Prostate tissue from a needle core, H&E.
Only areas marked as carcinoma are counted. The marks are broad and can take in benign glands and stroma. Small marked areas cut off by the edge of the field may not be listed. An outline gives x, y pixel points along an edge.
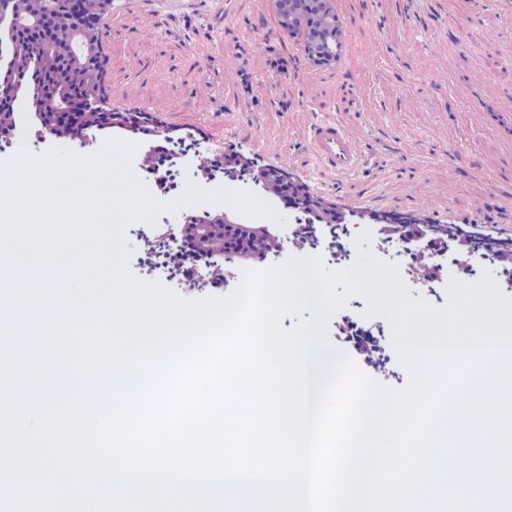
Adenocarcinoma, Gleason pattern 4 in about 15% of the tissue.
Pattern 4:
0,109 28,94 31,108 88,115 98,33 145,0 0,0
272,0 274,29 282,42 293,47 305,35 304,54 311,66 332,70 341,62 352,21 350,11 334,0